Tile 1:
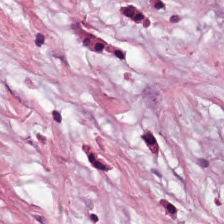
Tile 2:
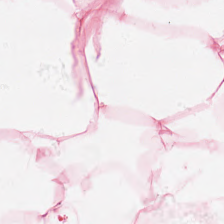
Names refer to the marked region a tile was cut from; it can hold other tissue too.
Gastric cancer specimens, H&E, small tiles scanned at 20×.
Tile 1: stroma.
Tile 2: adipose tissue.